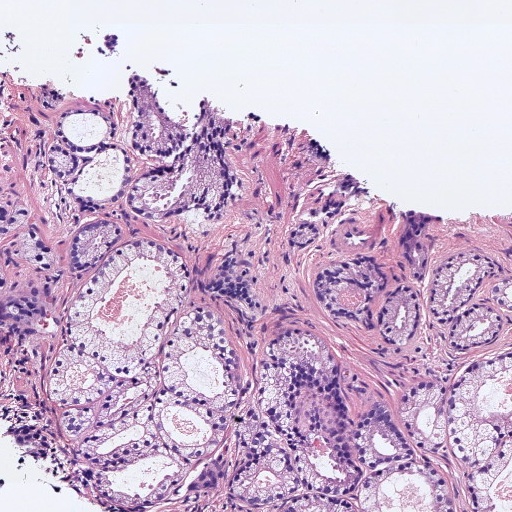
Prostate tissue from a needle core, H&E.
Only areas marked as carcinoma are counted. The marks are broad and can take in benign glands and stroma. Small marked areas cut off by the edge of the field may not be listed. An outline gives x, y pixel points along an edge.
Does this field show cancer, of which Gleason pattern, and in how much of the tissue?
Yes: adenocarcinoma, Gleason pattern 3.
Pattern 3 in about 45% of the tissue.
Pattern 3:
(135, 234) (67, 303) (40, 394) (53, 433) (100, 500) (119, 511) (157, 511) (227, 439) (249, 374) (228, 328) (198, 303) (188, 256) (167, 238)
(511, 270) (475, 249) (430, 285) (385, 291) (394, 274) (369, 256) (322, 264) (311, 285) (341, 334) (359, 486) (348, 499) (287, 490) (260, 511) (498, 511) (511, 503)